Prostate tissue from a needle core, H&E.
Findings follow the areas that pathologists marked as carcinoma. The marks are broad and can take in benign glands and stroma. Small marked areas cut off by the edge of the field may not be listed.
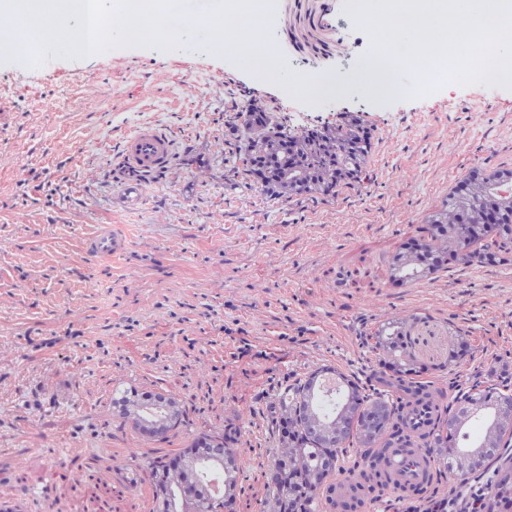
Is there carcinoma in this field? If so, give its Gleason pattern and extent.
Yes: prostatic adenocarcinoma, Gleason pattern 4.
Pattern 4 in about 35% of the tissue.